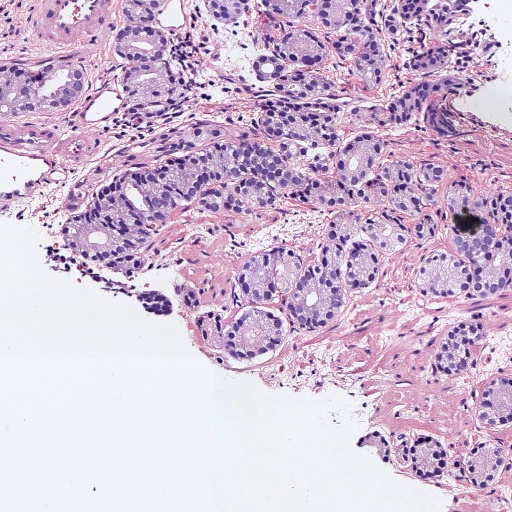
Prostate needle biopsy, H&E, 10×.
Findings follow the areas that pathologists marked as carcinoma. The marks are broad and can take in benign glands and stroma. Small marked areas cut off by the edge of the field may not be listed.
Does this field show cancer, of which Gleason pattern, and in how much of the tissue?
Yes: prostatic adenocarcinoma, Gleason pattern 3.
Pattern 3 in about 30% of the tissue.